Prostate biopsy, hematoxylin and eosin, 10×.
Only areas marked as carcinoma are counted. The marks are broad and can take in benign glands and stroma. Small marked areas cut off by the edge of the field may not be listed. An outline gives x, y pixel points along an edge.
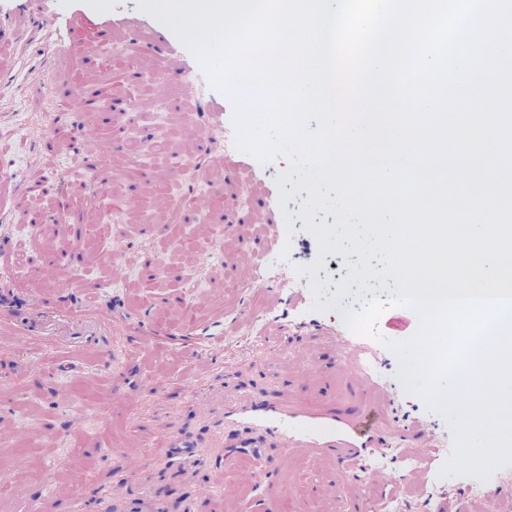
No carcinoma. Benign prostate.